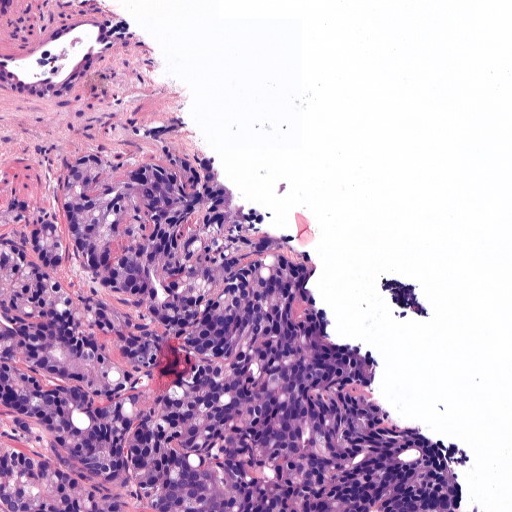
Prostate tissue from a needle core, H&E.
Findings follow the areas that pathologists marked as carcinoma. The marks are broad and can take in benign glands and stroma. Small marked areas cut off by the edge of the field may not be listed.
Adenocarcinoma of the prostate, Gleason pattern 4 in under 5% of the tissue.